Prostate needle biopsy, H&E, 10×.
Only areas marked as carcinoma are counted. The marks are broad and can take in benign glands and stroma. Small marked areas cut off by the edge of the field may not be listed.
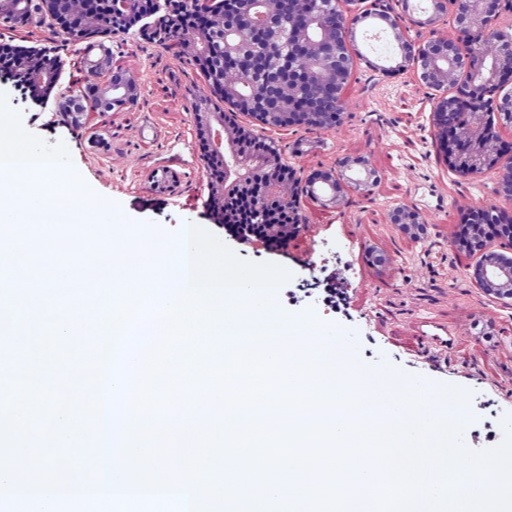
Adenocarcinoma, Gleason pattern 3 in about 30% and pattern 4 in about 15% of the tissue.